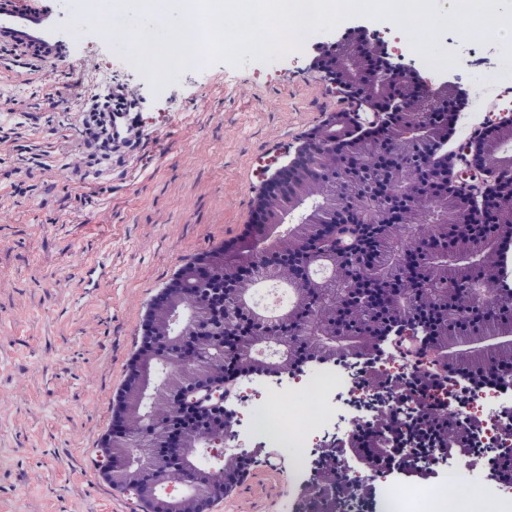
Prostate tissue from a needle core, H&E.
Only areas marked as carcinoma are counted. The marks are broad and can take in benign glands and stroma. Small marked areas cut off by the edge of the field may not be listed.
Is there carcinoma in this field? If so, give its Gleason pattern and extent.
Yes: prostatic adenocarcinoma, Gleason pattern 4.
Pattern 4 in about 55% of the tissue.
There is a cribriform component.